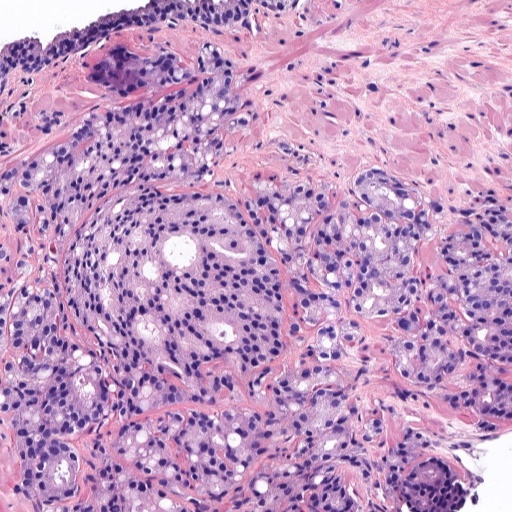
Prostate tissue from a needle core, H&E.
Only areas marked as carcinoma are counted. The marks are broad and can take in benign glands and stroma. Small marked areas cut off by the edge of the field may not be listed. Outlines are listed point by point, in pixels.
Adenocarcinoma, Gleason pattern 4 in about 70% of the tissue.
Cribriform glands are present.
Pattern 4:
226,47 207,44 192,57 158,47 142,57 113,46 75,102 36,117 45,138 0,177 0,213 14,224 0,270 20,286 0,294 0,424 24,501 47,509 71,501 73,443 103,429 113,411 128,426 191,401 206,406 213,362 233,359 247,379 279,351 284,292 259,222 231,198 144,186 211,187 231,139 252,128
511,184 432,205 380,162 333,188 247,176 290,266 278,374 238,415 156,419 110,440 83,511 405,511 463,438 511,424